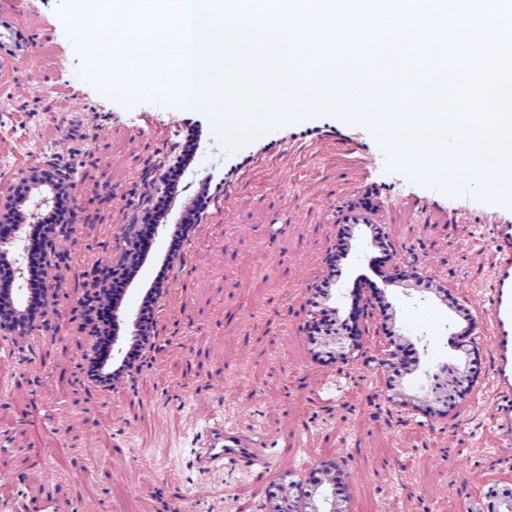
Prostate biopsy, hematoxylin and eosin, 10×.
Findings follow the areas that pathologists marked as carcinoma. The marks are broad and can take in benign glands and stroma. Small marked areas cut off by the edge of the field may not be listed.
Diagnosis: adenocarcinoma of the prostate
Gleason pattern 3: under 5% of the tissue